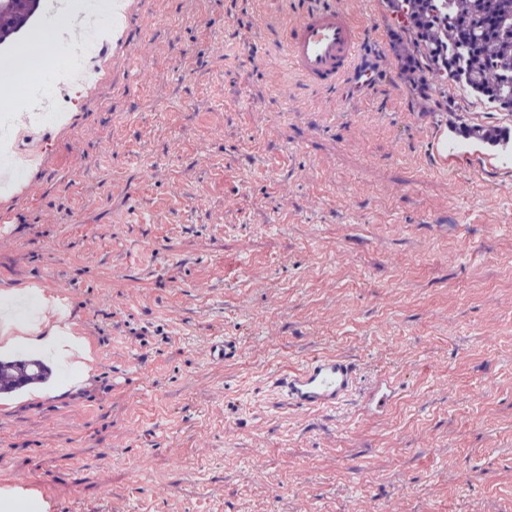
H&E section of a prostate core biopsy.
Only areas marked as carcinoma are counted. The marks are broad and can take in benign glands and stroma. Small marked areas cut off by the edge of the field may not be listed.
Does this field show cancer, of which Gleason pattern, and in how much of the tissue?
Yes: adenocarcinoma, Gleason pattern 4.
Pattern 4 in about 5% of the tissue.
No cribriform glands.